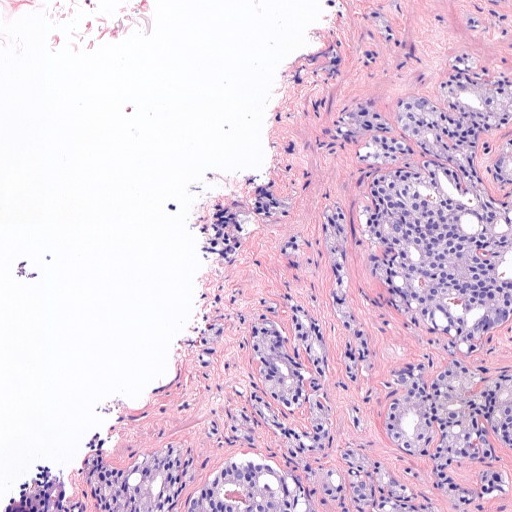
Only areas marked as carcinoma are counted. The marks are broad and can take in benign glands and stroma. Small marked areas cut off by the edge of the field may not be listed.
Prostate tissue from a needle core, H&E.
Prostatic adenocarcinoma, Gleason pattern 4 in about 30% of the tissue.
There is a cribriform component.